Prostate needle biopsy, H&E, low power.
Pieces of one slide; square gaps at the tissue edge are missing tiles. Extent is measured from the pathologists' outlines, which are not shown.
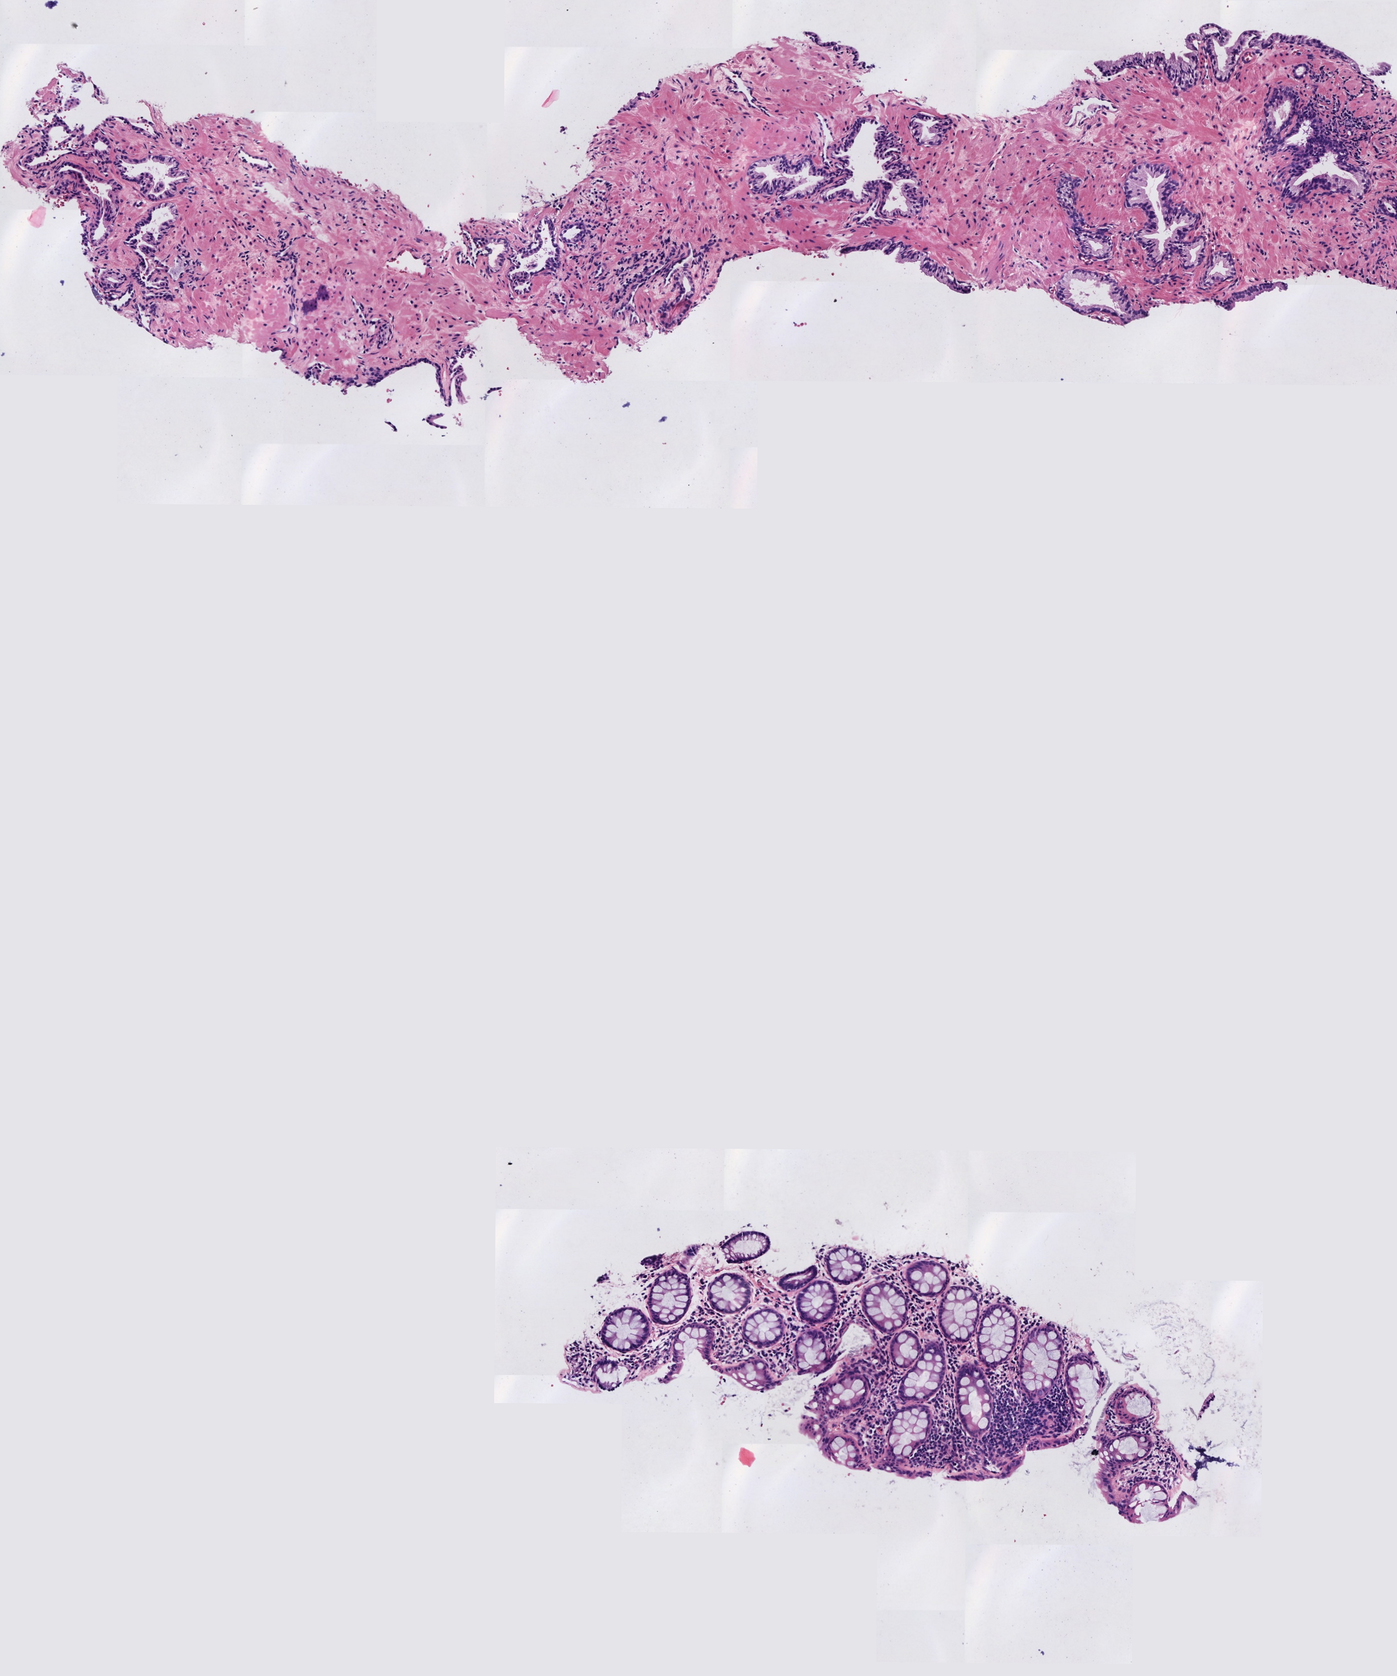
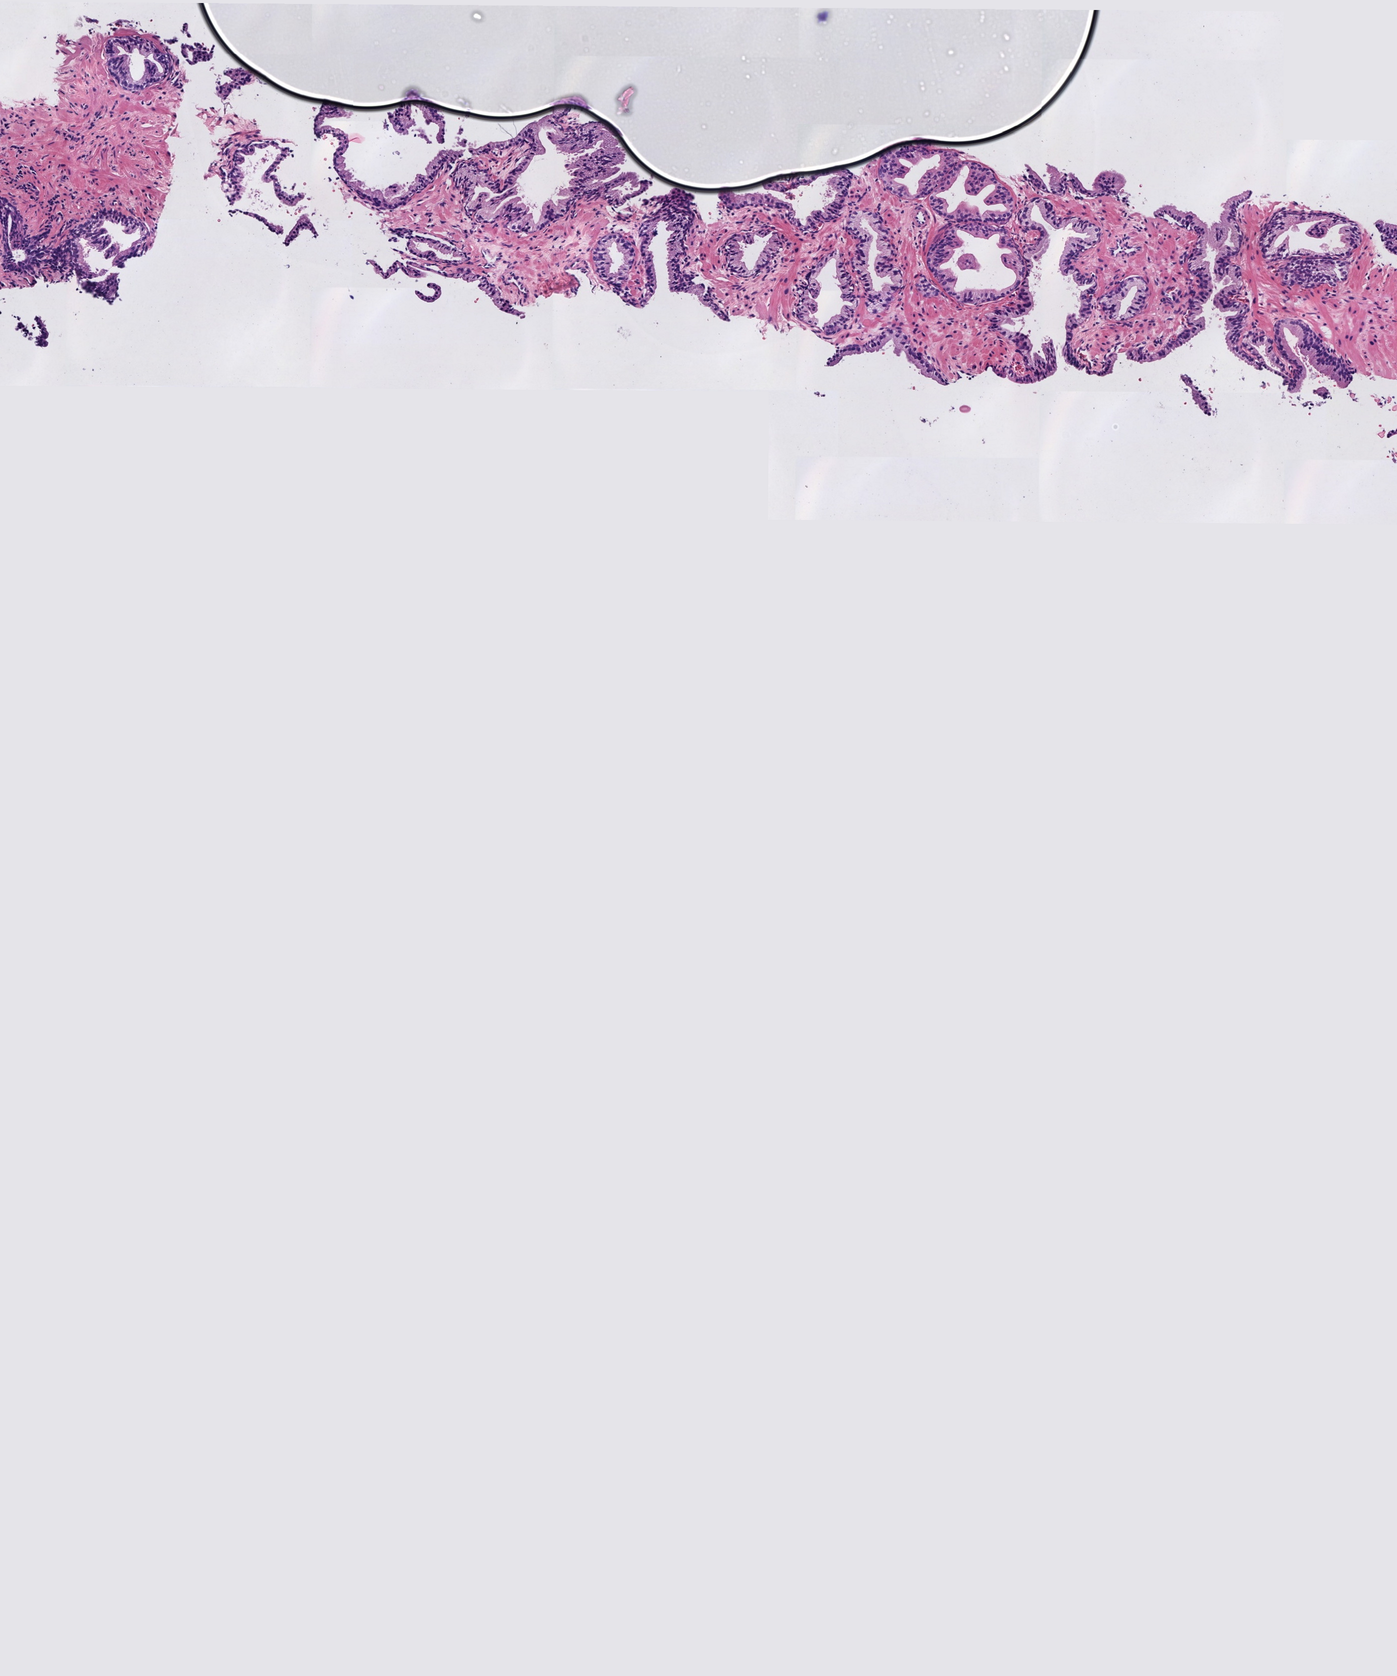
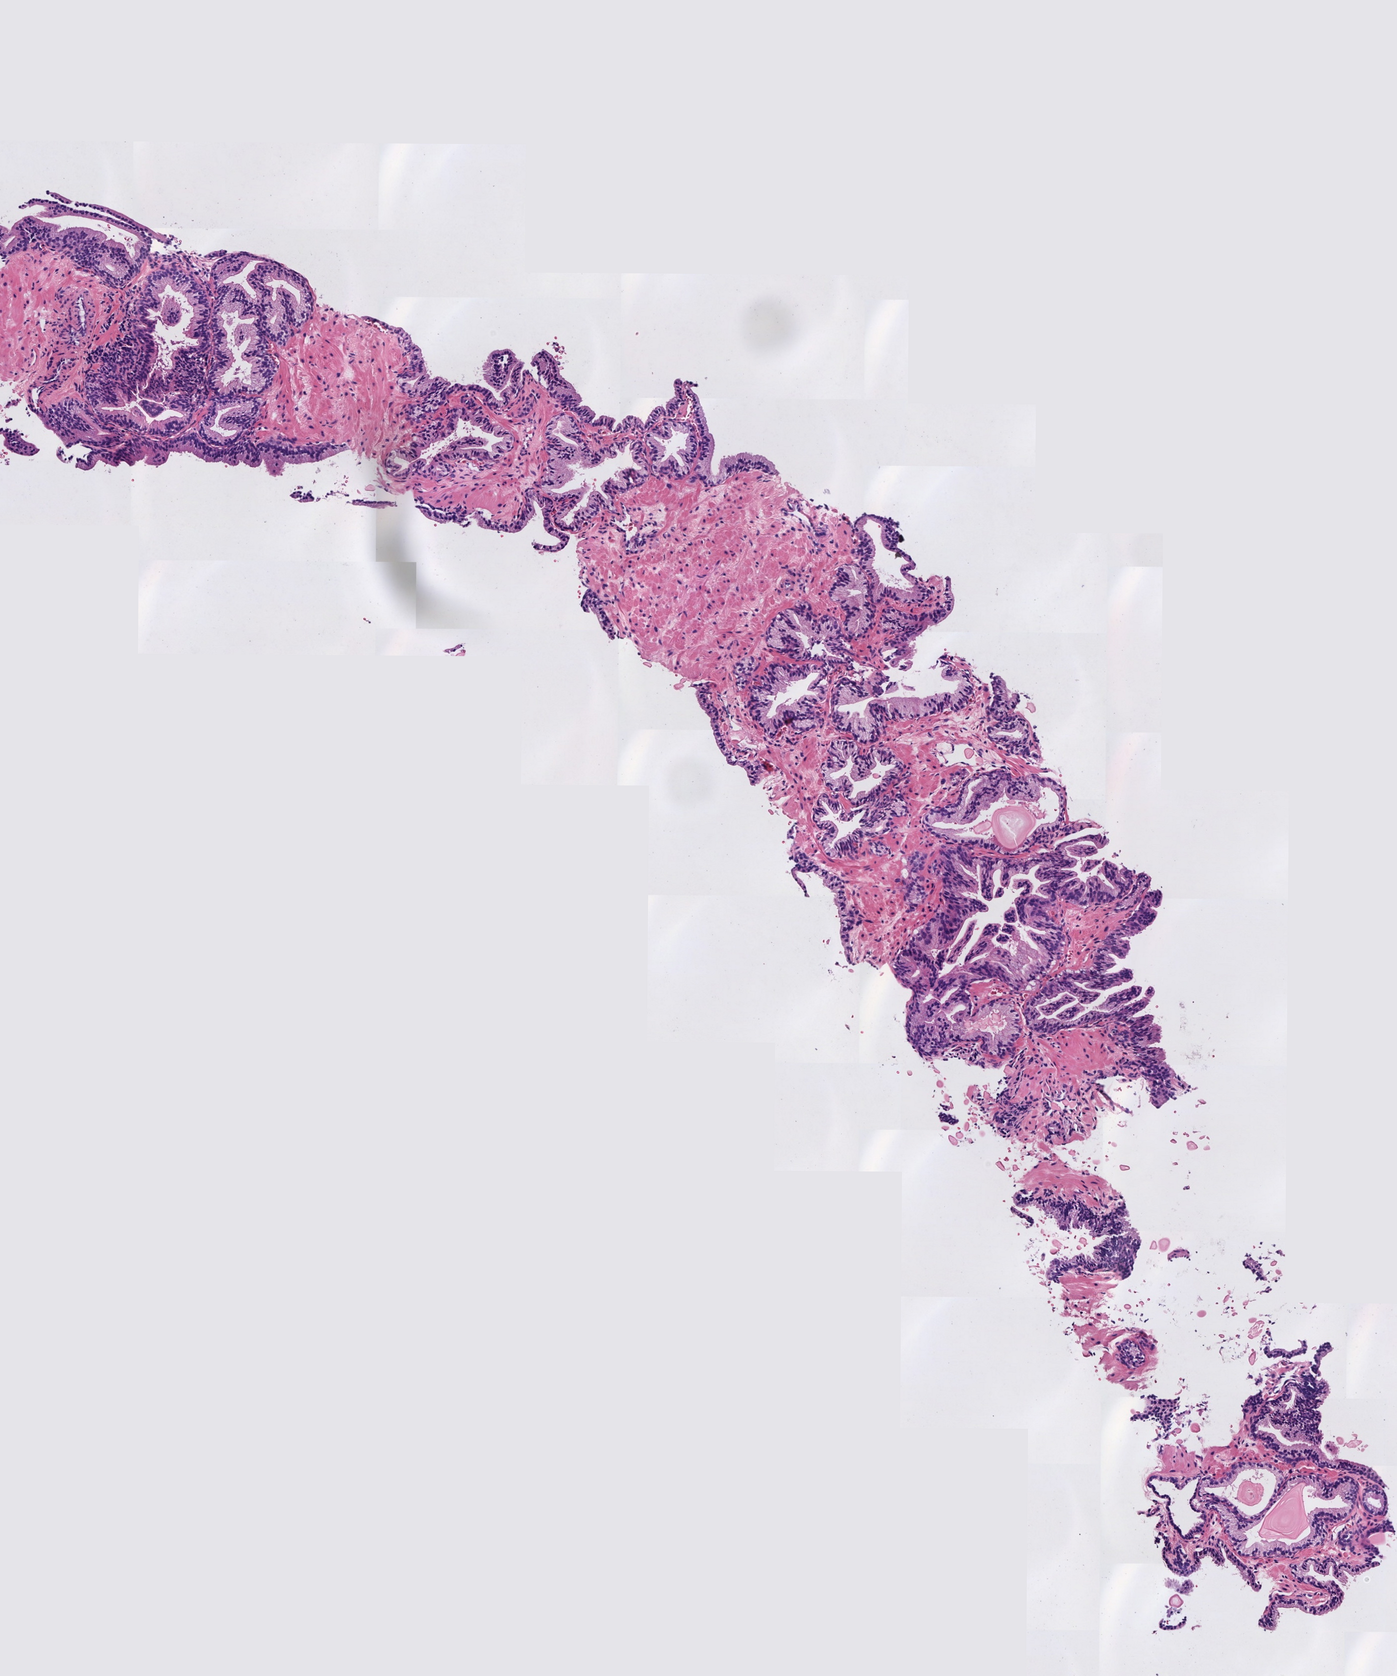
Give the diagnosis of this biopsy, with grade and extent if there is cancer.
Diagnosis: benign prostatic tissue, negative for malignancy.